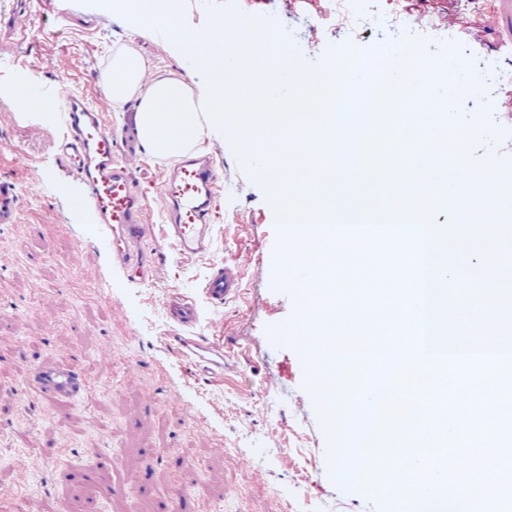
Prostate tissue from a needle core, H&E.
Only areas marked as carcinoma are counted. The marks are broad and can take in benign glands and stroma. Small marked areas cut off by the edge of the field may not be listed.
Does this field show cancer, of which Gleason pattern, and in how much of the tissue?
No carcinoma. Benign prostate.